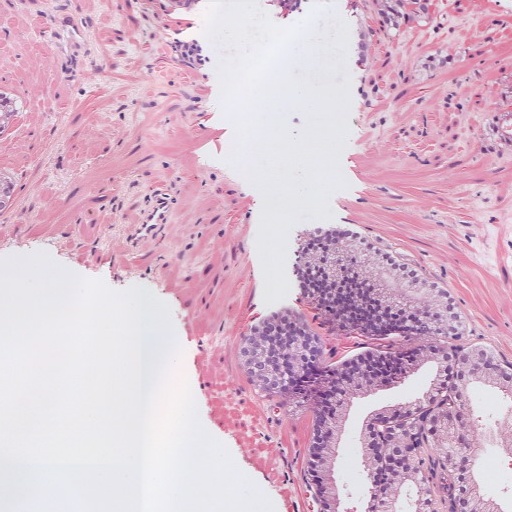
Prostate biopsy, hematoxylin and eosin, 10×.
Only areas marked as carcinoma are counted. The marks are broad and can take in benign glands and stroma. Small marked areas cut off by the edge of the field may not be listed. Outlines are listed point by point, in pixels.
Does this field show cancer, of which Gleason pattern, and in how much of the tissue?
Yes: prostatic adenocarcinoma, Gleason patterns 4 and 3.
Pattern 4 in about 25% and pattern 3 in under 5% of the tissue.
Cribriform glands are present.
Pattern 4:
(252, 327) (244, 359) (255, 391) (314, 407) (301, 474) (319, 511) (399, 511) (401, 500) (412, 511) (434, 511) (421, 435) (450, 474) (458, 511) (506, 511) (477, 477) (487, 449) (499, 449) (511, 472) (511, 362) (499, 346) (479, 341) (456, 352) (431, 339) (398, 350) (363, 347) (330, 364) (299, 313) (268, 314)
(378, 2) (375, 17) (382, 26) (384, 38) (387, 40) (396, 38) (402, 29) (411, 23) (420, 32) (423, 42) (427, 42) (428, 29) (436, 23) (439, 17) (440, 0) (380, 0)
(410, 83) (421, 85) (435, 78) (451, 66) (463, 66) (469, 58) (468, 50) (453, 51) (448, 46) (441, 46) (427, 55) (425, 51) (427, 45) (422, 48) (418, 60) (411, 70)
Pattern 3:
(511, 109) (496, 113) (485, 125) (486, 135) (504, 149) (511, 149)